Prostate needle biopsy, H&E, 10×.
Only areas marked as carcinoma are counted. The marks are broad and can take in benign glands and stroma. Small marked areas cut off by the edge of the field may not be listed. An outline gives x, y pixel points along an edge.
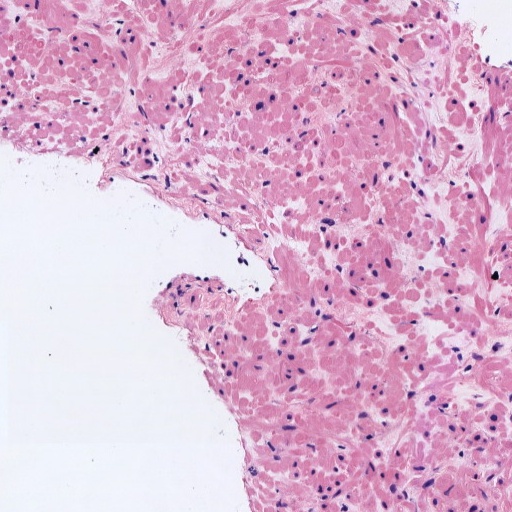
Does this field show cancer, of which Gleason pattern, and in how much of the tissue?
Benign prostatic tissue; no carcinoma.